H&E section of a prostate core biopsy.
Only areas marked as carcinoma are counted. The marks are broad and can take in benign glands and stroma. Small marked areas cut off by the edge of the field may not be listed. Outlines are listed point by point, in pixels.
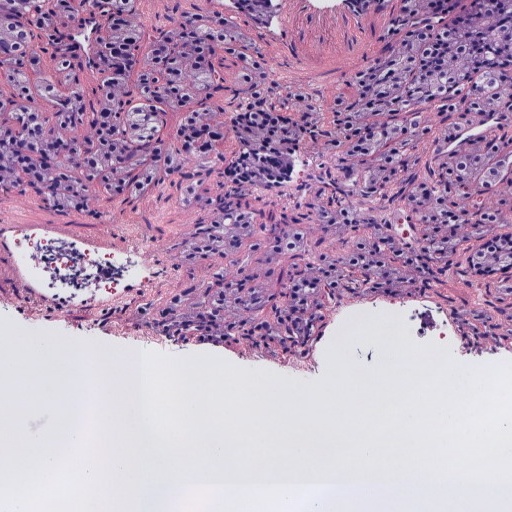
Adenocarcinoma, Gleason pattern 5 in about 85% of the tissue.
Pattern 5:
0,0 0,211 187,199 145,333 308,356 337,300 416,296 476,352 509,346 511,0